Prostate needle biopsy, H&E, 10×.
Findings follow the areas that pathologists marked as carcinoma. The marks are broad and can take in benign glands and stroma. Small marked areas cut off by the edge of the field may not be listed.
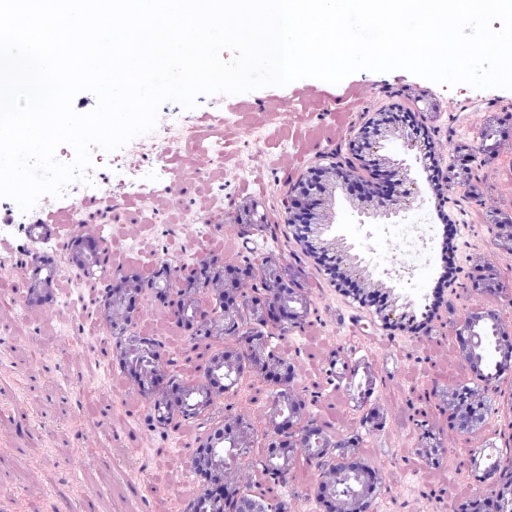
Adenocarcinoma, Gleason pattern 3 in about 60% of the tissue.